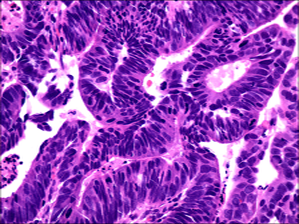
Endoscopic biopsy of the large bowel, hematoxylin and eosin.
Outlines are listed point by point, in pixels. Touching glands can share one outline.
Tumor epithelium:
23,0 24,35 0,35 0,58 19,59 0,155 27,119 50,130 69,75 47,112 20,119 50,48 79,60 103,127 82,152 88,124 65,122 0,198 0,223 298,223 298,3 286,27 250,34 292,0
Impression: colorectal adenocarcinoma.